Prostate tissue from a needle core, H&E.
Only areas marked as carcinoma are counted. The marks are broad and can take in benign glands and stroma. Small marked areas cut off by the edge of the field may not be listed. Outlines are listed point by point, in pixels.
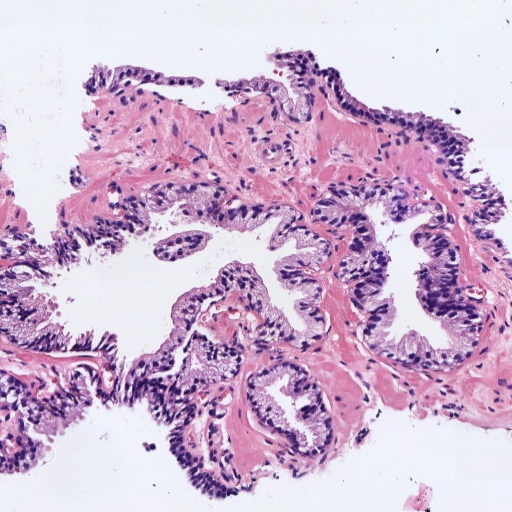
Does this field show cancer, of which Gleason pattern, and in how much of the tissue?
No carcinoma. Benign prostate.